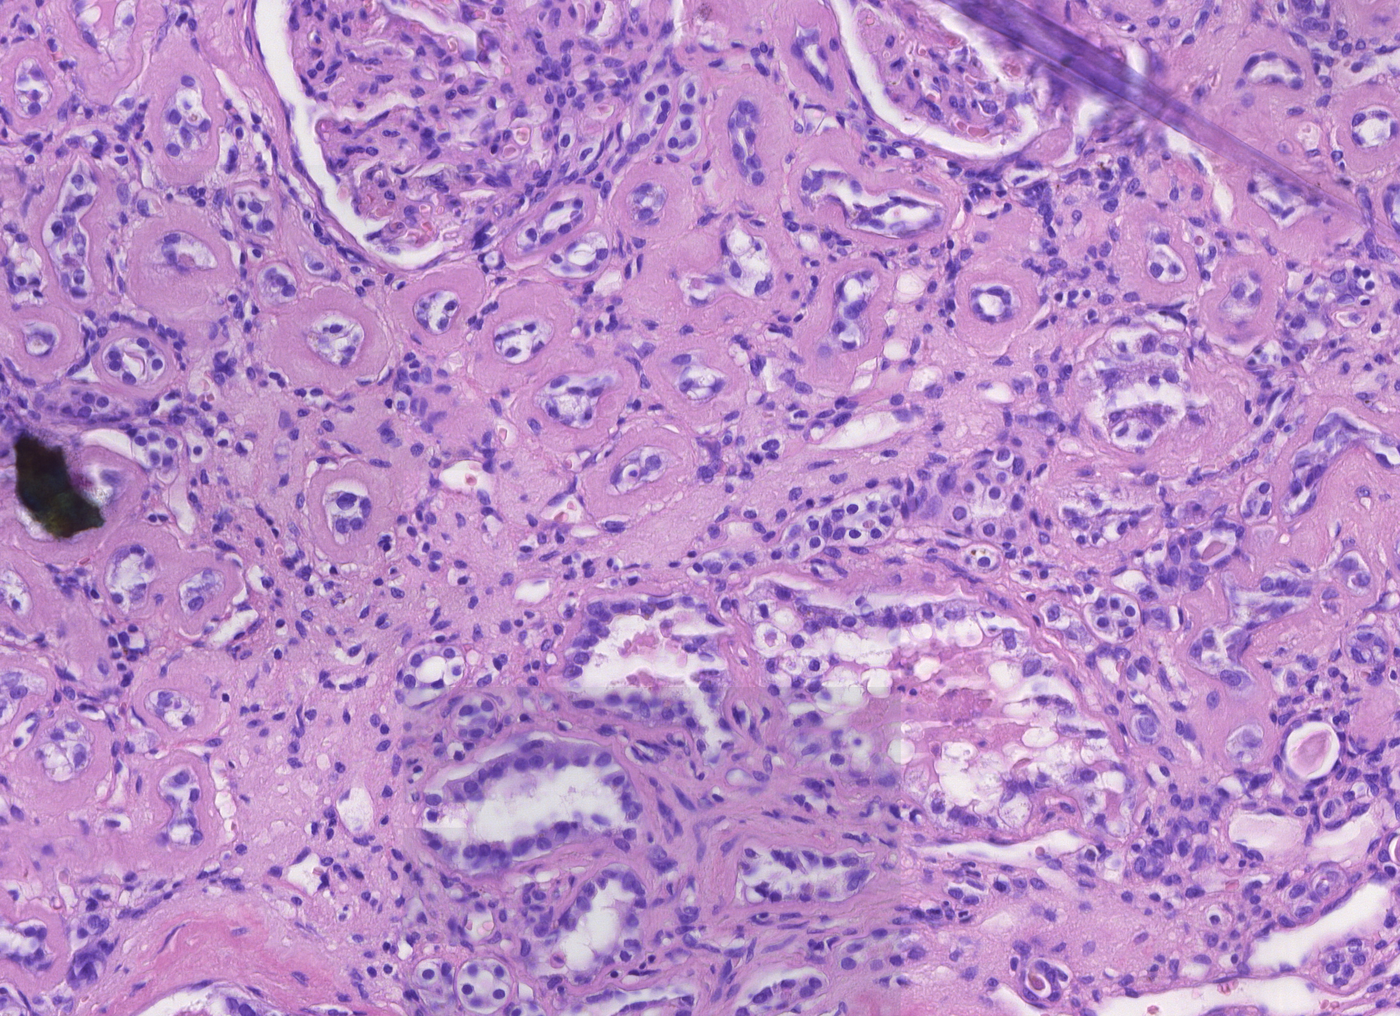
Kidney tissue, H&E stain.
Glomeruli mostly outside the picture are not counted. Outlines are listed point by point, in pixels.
Normal glomerulus: 258,98 340,250 430,257 575,153 680,0 250,0 (cut by the edge)
Normal glomerulus: 814,0 836,64 884,138 967,168 1054,146 1189,1 (cut by the edge)
2 glomeruli, none sclerosed.